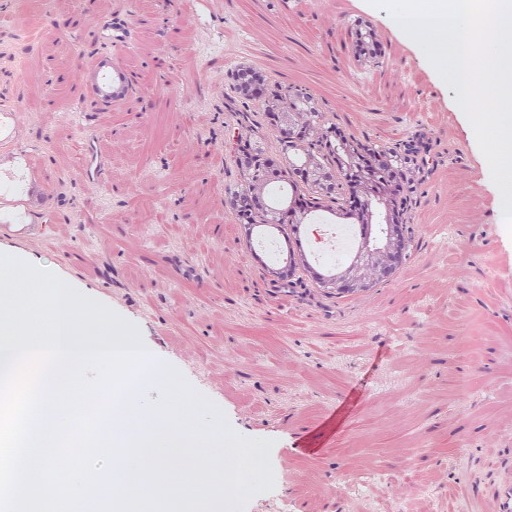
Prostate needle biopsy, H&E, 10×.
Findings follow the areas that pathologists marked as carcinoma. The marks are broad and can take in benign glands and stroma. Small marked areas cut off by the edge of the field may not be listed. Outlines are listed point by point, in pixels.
Diagnosis: prostatic adenocarcinoma
Gleason pattern 4: about 20% of the tissue
Cribriform pattern: absent.
Pattern 4:
0,102 0,120 7,121 7,132 0,133 0,180 23,183 22,196 6,196 0,192 0,230 17,235 37,234 37,216 53,202 52,190 48,183 36,179 29,170 28,149 33,139 28,138 16,153 9,150 18,128 18,119
125,19 110,16 100,21 96,30 100,55 91,63 77,90 59,110 59,115 67,113 84,99 95,99 105,105 118,105 129,95 128,75 112,60 114,47 131,38 131,27
228,59 226,92 267,120 240,142 240,171 226,190 226,206 246,226 260,265 285,282 301,270 332,298 350,299 384,281 411,256 415,219 431,190 424,188 440,169 431,152 443,135 424,124 386,144 363,122 358,130 344,124 324,97 252,54
353,12 344,20 345,40 348,53 353,62 353,68 364,67 361,70 360,75 367,73 369,63 382,65 385,62 388,50 387,45 377,33 377,24 367,17